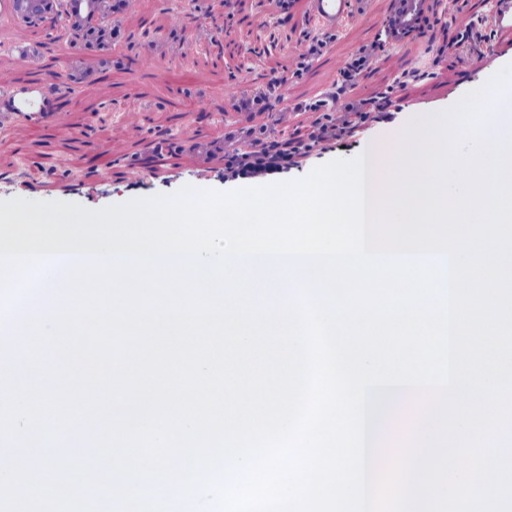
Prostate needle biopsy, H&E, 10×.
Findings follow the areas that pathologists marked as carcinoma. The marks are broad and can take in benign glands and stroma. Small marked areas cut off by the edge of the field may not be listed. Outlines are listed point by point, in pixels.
Adenocarcinoma, Gleason pattern 4 in about 90% of the tissue.
Cribriform pattern: absent.
Pattern 4:
(0, 197) (196, 181) (321, 87) (475, 84) (511, 58) (511, 0) (0, 0)